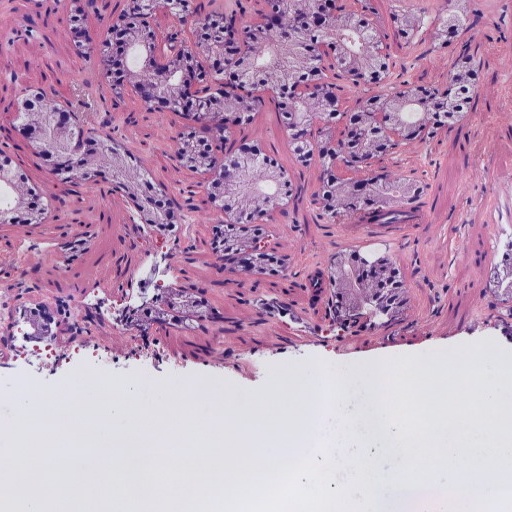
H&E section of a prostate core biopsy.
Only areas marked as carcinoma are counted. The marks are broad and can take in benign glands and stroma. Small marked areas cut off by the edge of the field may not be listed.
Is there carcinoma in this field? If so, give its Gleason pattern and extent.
Yes: adenocarcinoma of the prostate, Gleason pattern 4.
Pattern 4 in about 85% of the tissue.